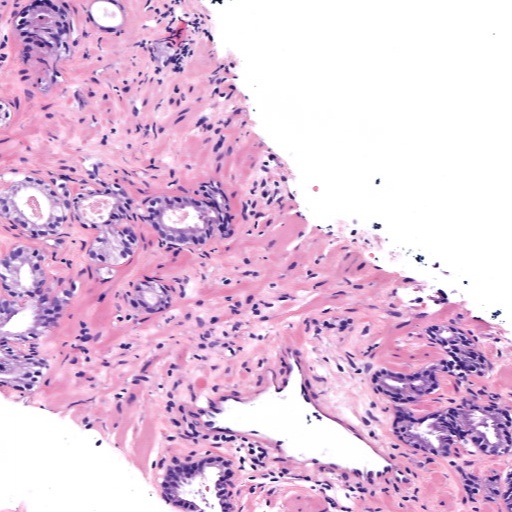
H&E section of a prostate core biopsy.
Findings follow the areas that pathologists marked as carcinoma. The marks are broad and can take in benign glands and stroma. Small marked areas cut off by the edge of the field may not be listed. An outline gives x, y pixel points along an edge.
Adenocarcinoma, Gleason pattern 3 in about 15% of the tissue.
Pattern 3:
0,289 3,295 15,300 32,299 47,290 50,271 39,244 59,234 65,218 71,215 80,230 107,230 131,218 150,225 163,246 199,248 207,246 219,230 220,213 214,201 185,192 135,199 119,181 87,186 70,205 65,205 43,176 15,173 0,182 0,215 13,222 18,230 15,244 0,251
434,322 422,335 440,345 440,357 415,373 376,368 372,383 390,403 392,428 412,447 450,459 452,443 461,439 482,455 509,456 504,503 511,511 511,413 484,400 471,383 472,377 490,377 495,367 471,336 451,323